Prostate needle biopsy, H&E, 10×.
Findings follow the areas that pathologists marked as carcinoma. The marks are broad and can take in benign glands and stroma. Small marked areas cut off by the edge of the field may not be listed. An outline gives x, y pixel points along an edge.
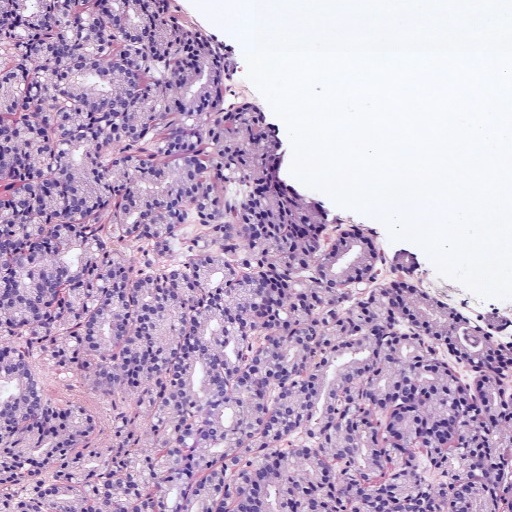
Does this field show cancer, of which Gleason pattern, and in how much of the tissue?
Yes: adenocarcinoma of the prostate, Gleason pattern 4.
Pattern 4 in nearly all of the tissue.
Cribriform pattern: absent.
Pattern 4:
(0, 0) (0, 511) (511, 511) (511, 304) (474, 307) (288, 181) (236, 47) (186, 0)